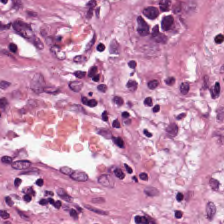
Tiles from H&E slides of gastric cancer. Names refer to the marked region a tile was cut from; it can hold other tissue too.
Region of stroma.
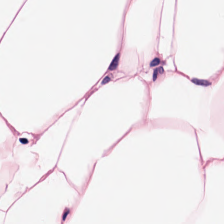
Region of adipose tissue.
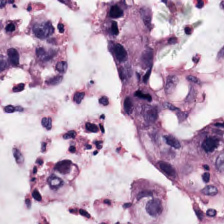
Region of tumor epithelium.
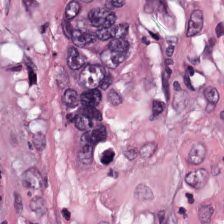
Region of tumor epithelium.